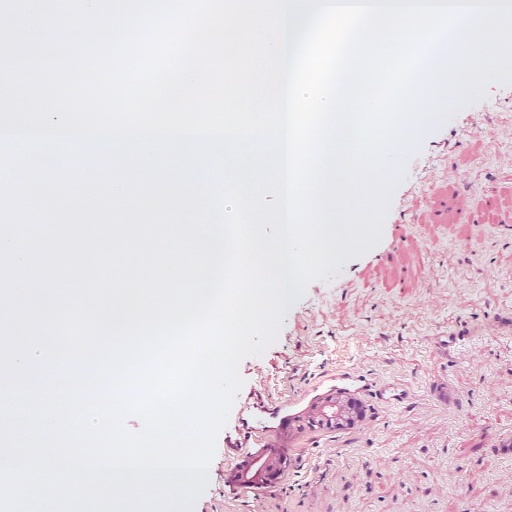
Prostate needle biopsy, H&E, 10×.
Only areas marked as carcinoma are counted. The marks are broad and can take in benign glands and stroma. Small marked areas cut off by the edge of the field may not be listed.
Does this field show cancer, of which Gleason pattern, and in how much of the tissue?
Yes: adenocarcinoma of the prostate, Gleason pattern 4.
Pattern 4 in about 10% of the tissue.